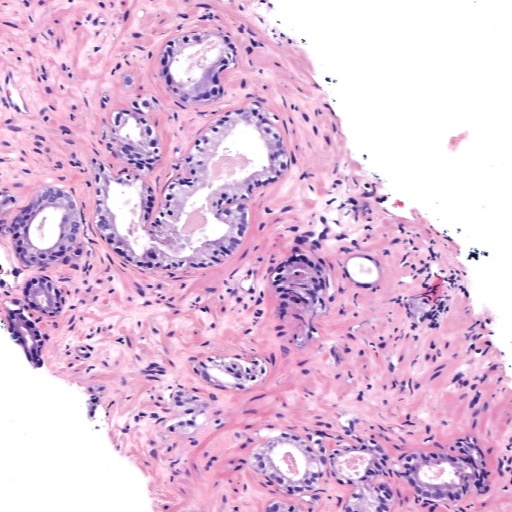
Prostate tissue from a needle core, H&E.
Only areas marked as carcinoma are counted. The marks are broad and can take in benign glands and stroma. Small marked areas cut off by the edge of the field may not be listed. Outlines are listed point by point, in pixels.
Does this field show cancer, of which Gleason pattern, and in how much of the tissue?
Yes: prostatic adenocarcinoma, Gleason pattern 3.
Pattern 3 in about 25% of the tissue.
Pattern 3:
229,32 192,26 162,38 155,67 172,100 165,128 154,129 117,103 108,116 116,152 109,163 91,154 83,193 76,198 48,182 16,215 12,247 29,276 6,324 32,368 45,365 44,322 66,307 65,289 50,269 79,245 101,240 133,268 176,275 221,268 245,247 253,228 250,201 281,180 293,152 263,102 228,109 221,78 240,64
246,452 248,467 269,478 274,486 271,500 254,511 299,511 296,498 315,490 321,474 327,471 334,484 342,487 363,486 384,474 407,482 415,499 422,503 463,502 475,486 473,461 461,452 424,448 391,455 375,437 343,442 326,461 321,461 299,432 276,428 256,438